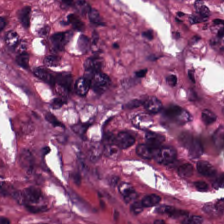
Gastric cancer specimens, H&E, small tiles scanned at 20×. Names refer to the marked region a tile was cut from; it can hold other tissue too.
Tumor epithelium.